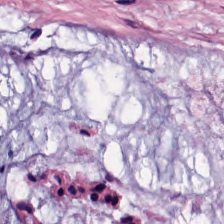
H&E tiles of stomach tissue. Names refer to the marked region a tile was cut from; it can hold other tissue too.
Tissue class: mucin.
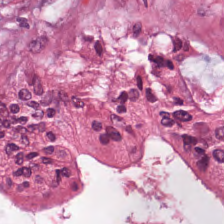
Tissue class: tumor epithelium.